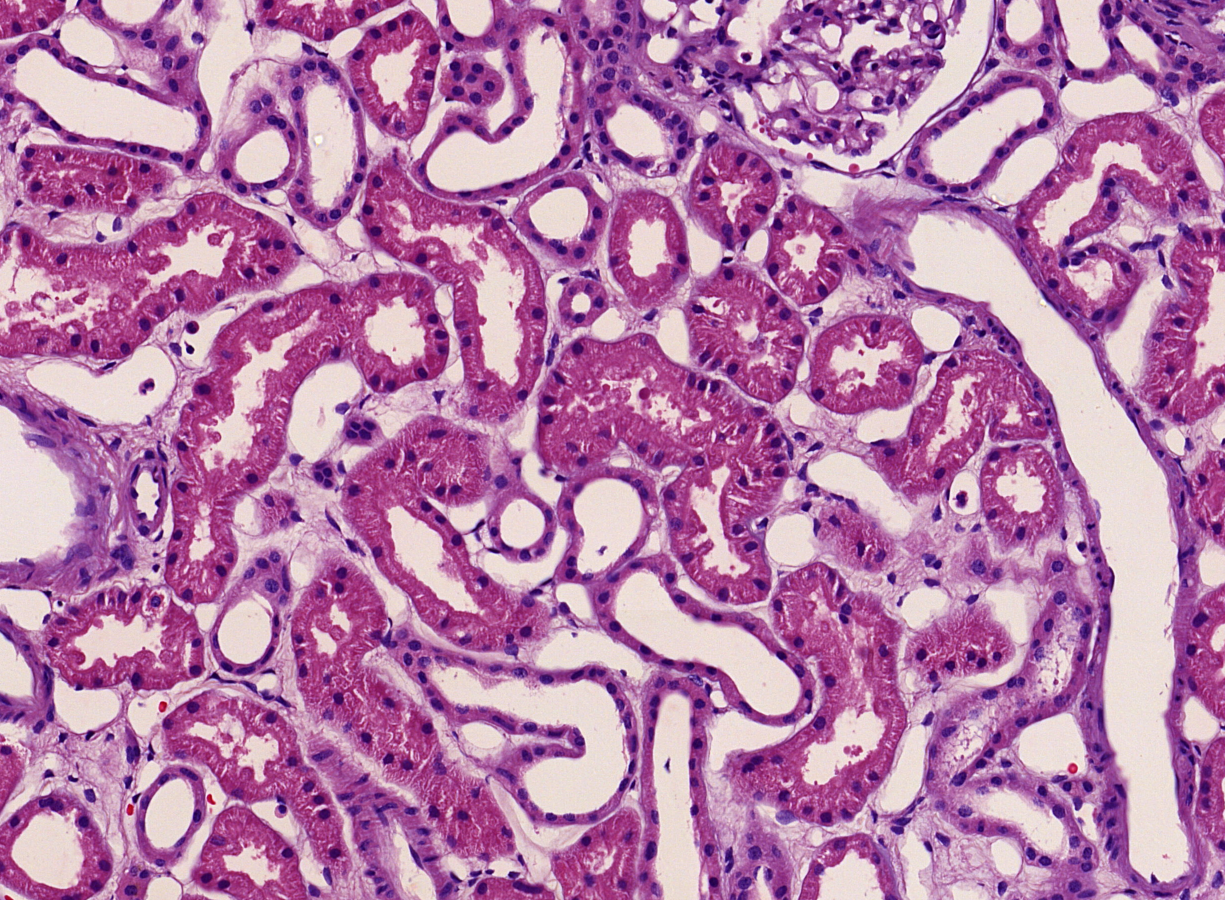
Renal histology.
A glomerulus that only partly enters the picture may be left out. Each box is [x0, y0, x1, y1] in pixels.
Non-sclerosed glomerulus: [619, 0, 994, 190] (cut by the edge)
One non-sclerosed glomerulus.